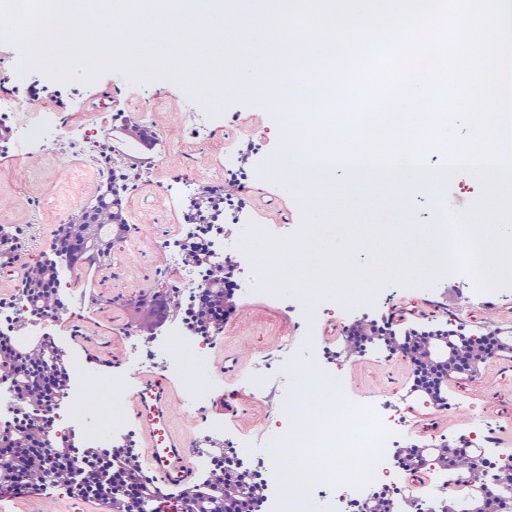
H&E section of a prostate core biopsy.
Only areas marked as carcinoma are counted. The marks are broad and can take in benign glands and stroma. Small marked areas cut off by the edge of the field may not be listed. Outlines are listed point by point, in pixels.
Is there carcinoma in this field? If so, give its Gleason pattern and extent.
Yes: prostatic adenocarcinoma, Gleason pattern 4.
Pattern 4 in about 65% of the tissue.
Cribriform glands are present.
Pattern 4:
99,112 99,132 74,189 48,227 31,231 21,253 0,245 0,511 264,511 270,493 263,492 263,481 228,450 185,450 177,475 167,485 151,485 104,441 48,437 48,395 66,360 125,366 165,343 228,352 245,326 237,265 229,258 235,257 191,257 182,231 194,231 219,249 243,215 254,215 250,159 233,150 190,150 172,176 151,228 159,279 66,296 125,240 130,193 151,167 147,141 121,123 138,121 130,107
460,279 436,296 392,289 380,311 348,317 347,382 417,441 389,455 378,488 347,511 511,511 511,317